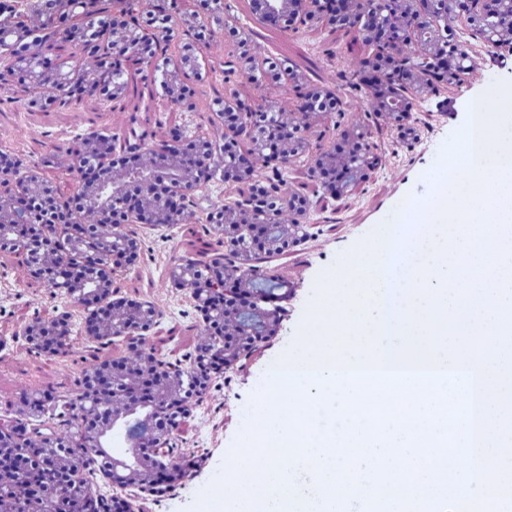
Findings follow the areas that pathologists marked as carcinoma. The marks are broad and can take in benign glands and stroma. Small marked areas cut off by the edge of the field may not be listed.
Prostate tissue from a needle core, H&E.
Diagnosis: adenocarcinoma
Gleason pattern 4: nearly all of the tissue
Cribriform pattern: absent.